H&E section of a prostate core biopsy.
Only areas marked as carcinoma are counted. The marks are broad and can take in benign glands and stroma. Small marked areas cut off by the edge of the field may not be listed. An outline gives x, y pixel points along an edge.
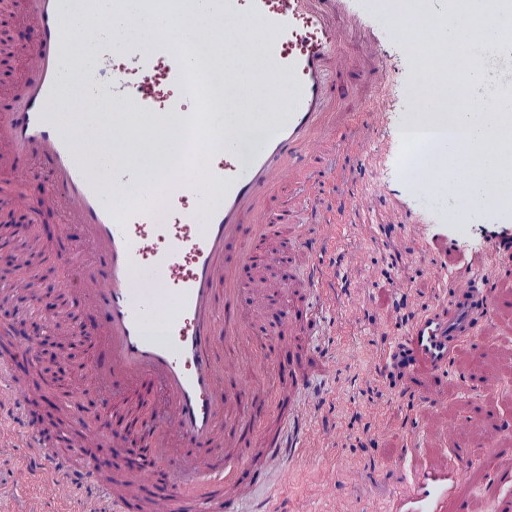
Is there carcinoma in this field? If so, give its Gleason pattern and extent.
No carcinoma. Benign prostate.